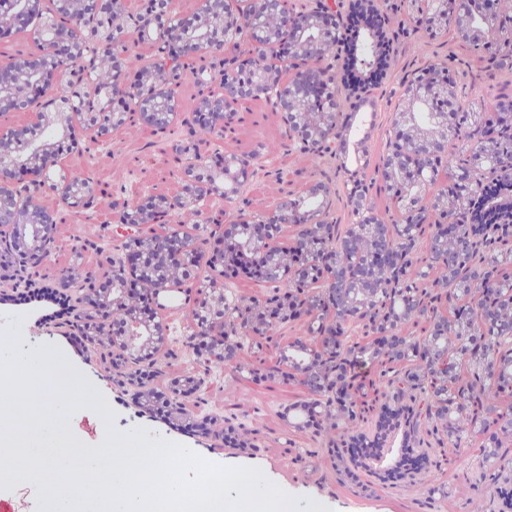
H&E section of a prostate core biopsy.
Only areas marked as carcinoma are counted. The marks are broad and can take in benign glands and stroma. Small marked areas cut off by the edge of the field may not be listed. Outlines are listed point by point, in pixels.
Diagnosis: adenocarcinoma of the prostate
Gleason pattern 4: nearly all of the tissue
Pattern 4:
0,0 0,282 71,294 63,333 138,416 239,452 297,437 372,503 346,445 418,397 439,476 416,506 449,511 473,442 468,483 511,485 511,214 465,225 511,166 511,0 374,0 396,61 367,97 339,77 352,0